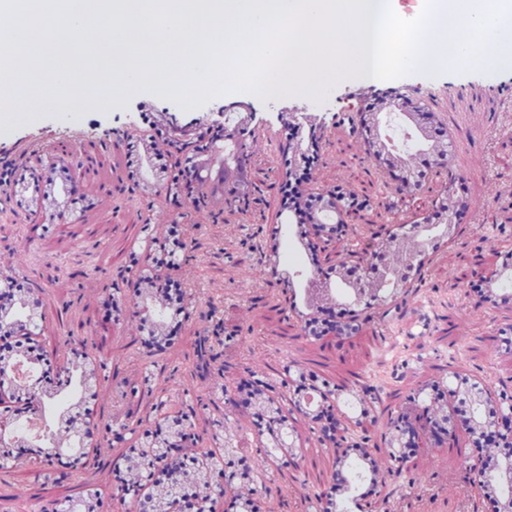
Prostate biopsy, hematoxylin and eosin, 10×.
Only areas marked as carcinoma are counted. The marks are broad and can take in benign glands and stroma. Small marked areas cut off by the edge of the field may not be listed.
Diagnosis: adenocarcinoma of the prostate
Gleason pattern 4: about 75% of the tissue
No cribriform glands.